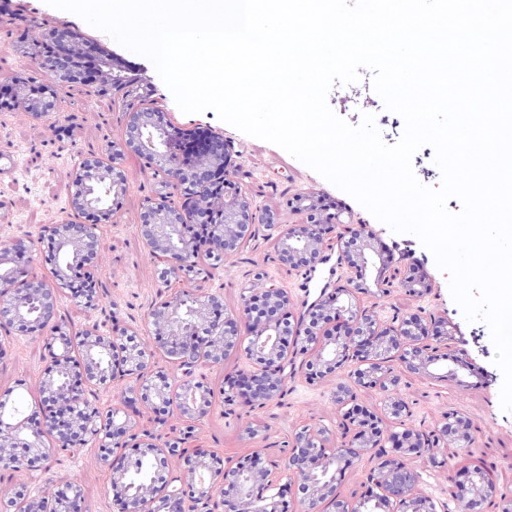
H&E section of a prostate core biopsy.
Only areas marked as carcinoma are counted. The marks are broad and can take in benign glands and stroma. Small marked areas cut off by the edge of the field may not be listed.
Prostatic adenocarcinoma, Gleason pattern 4 in about 35% and pattern 3 in about 5% of the tissue.
Cribriform pattern: absent.